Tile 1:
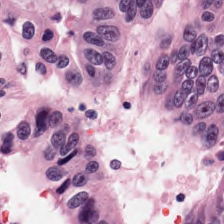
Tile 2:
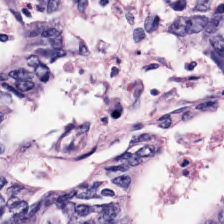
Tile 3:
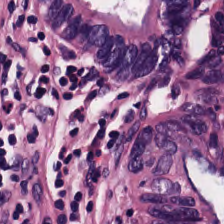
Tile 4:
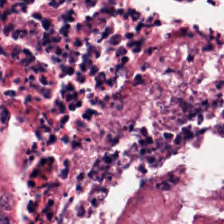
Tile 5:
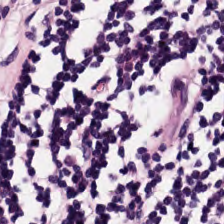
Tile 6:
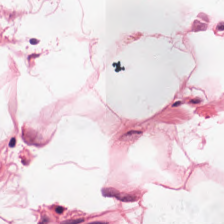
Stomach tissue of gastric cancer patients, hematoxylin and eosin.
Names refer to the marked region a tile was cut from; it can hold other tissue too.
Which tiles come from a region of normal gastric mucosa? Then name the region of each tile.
None of them.
Tile 1: tumor epithelium.
Tile 2: tumor epithelium.
Tile 3: tumor epithelium.
Tile 4: debris.
Tile 5: lymphocyte aggregate.
Tile 6: adipose tissue.